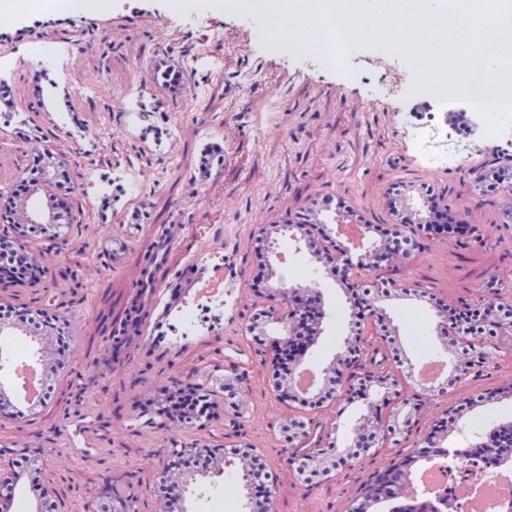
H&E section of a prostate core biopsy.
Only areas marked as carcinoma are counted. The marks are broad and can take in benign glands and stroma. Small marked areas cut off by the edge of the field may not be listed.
Diagnosis: adenocarcinoma
Gleason pattern 4: about 35% of the tissue
Gleason pattern 3: about 35% of the tissue
Cribriform pattern: absent.